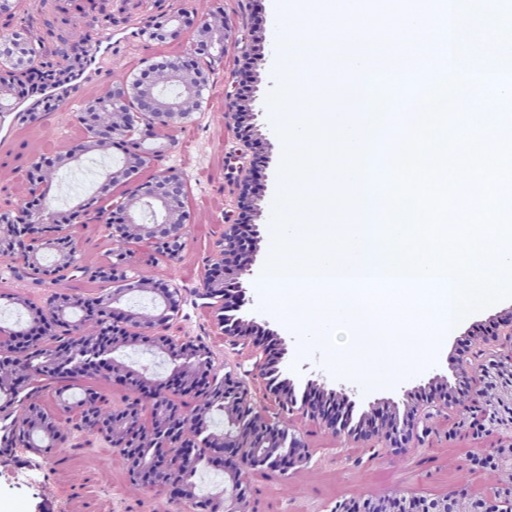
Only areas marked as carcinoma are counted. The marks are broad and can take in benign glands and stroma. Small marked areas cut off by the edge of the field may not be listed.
H&E section of a prostate core biopsy.
Adenocarcinoma, Gleason pattern 4 in about 5% of the tissue.